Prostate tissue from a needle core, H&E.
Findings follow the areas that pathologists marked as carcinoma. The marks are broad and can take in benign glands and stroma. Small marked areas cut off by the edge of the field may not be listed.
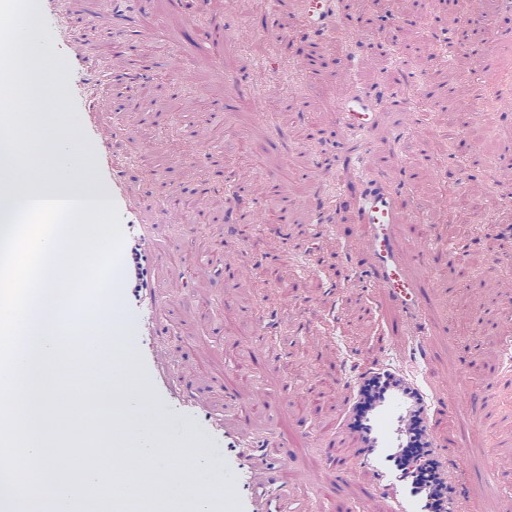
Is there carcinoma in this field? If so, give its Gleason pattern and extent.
Benign prostatic tissue; no carcinoma.